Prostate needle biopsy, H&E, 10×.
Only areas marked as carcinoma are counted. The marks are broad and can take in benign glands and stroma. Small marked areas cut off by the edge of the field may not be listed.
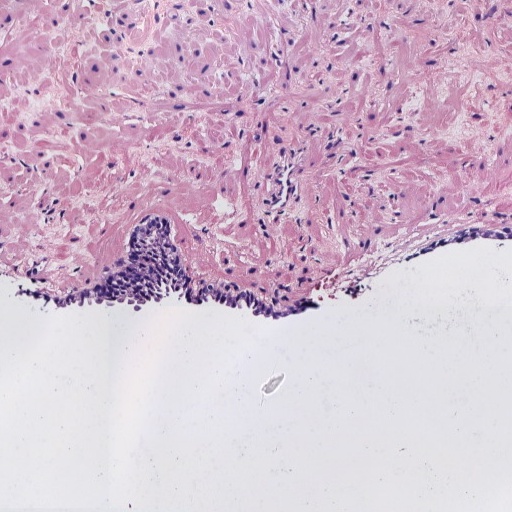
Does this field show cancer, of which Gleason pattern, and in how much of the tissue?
No carcinoma. Benign prostate.